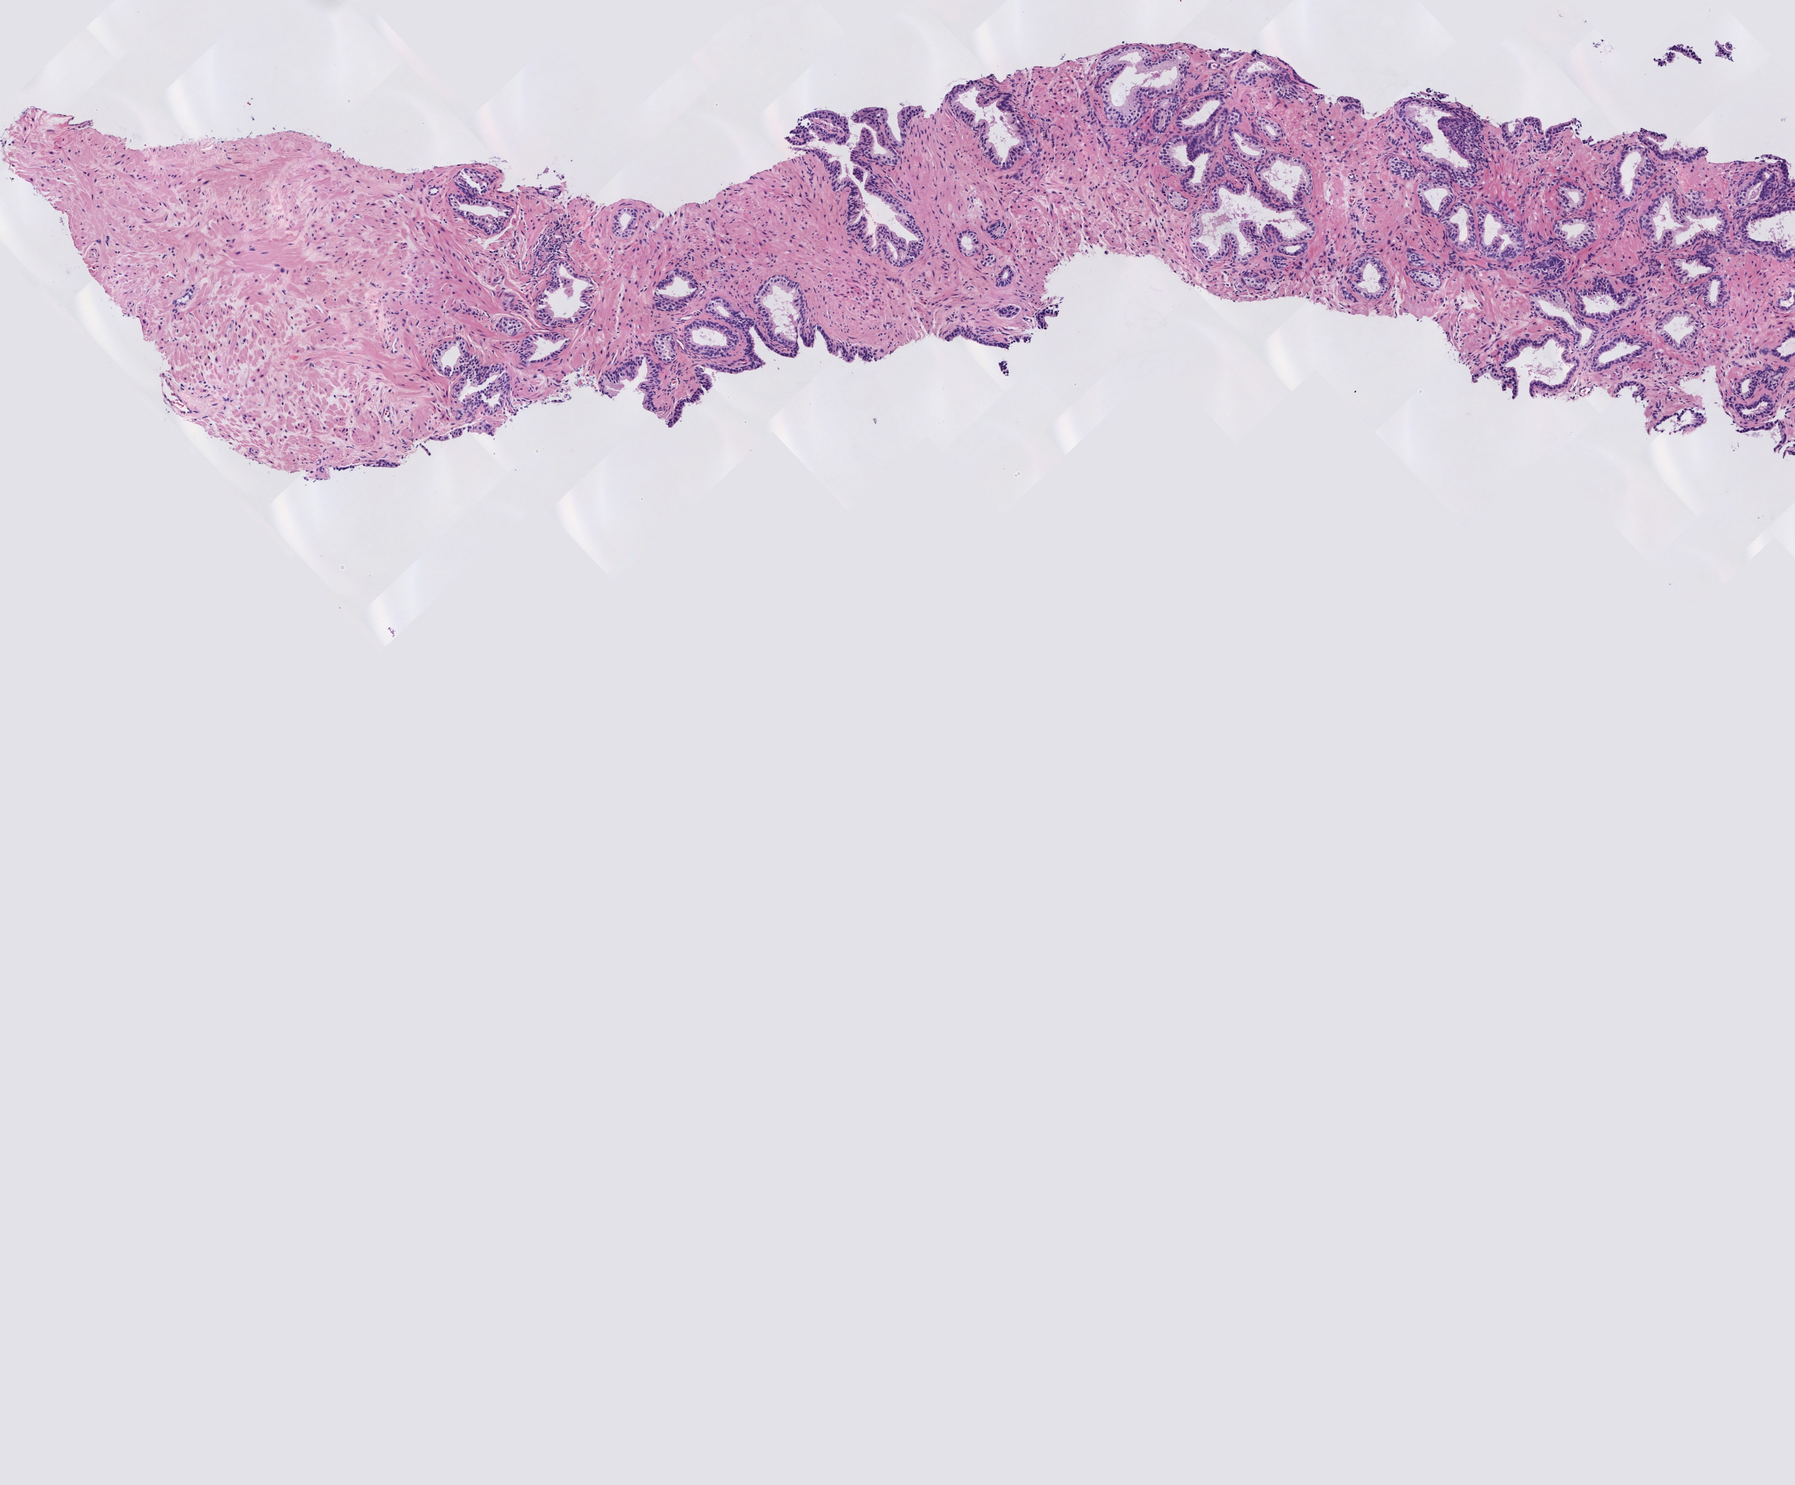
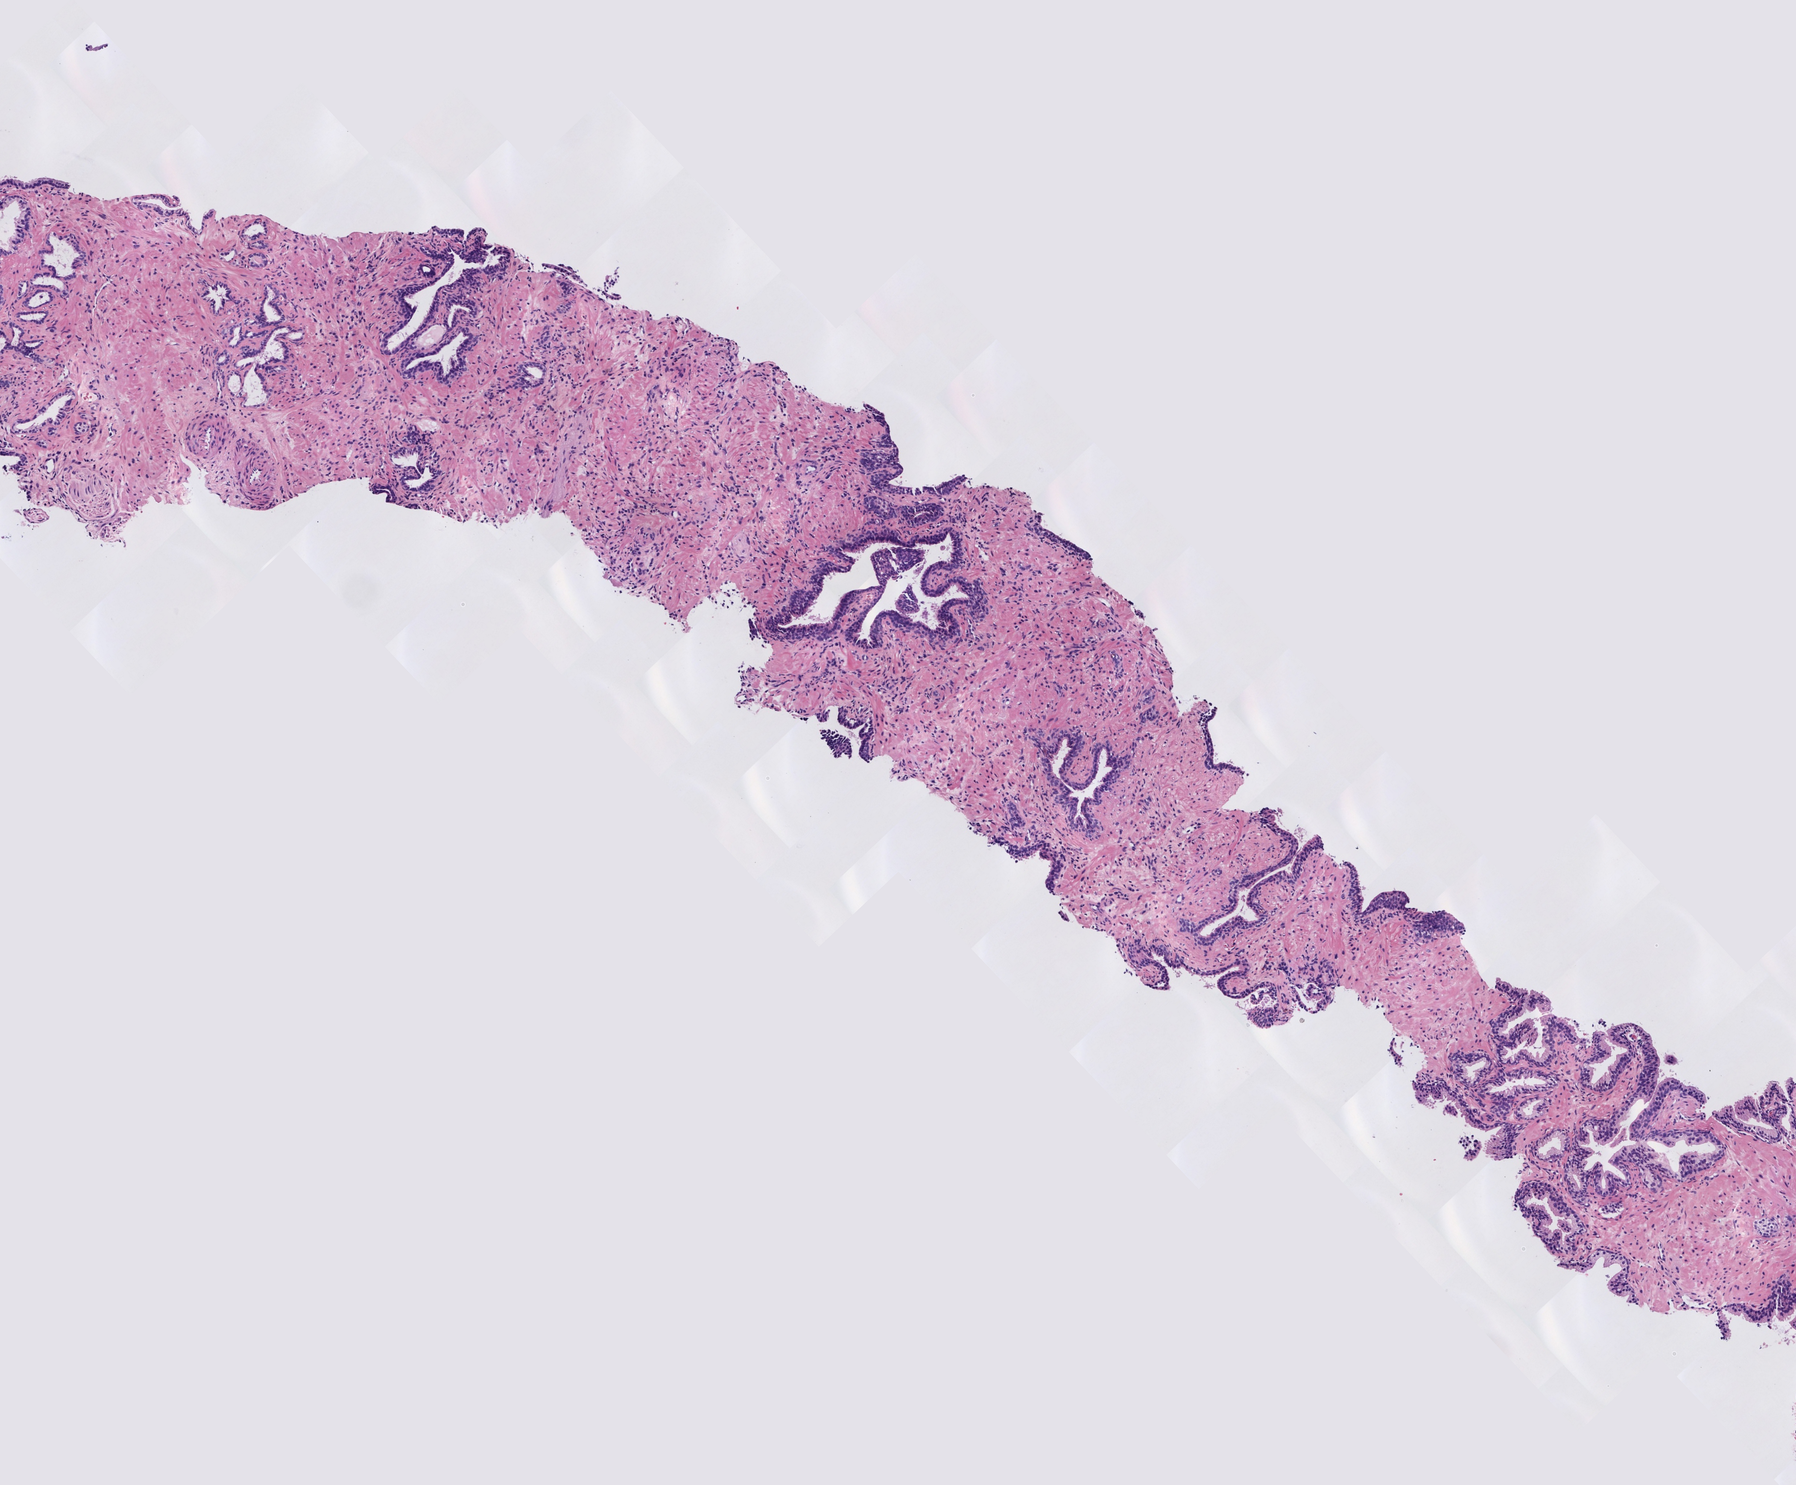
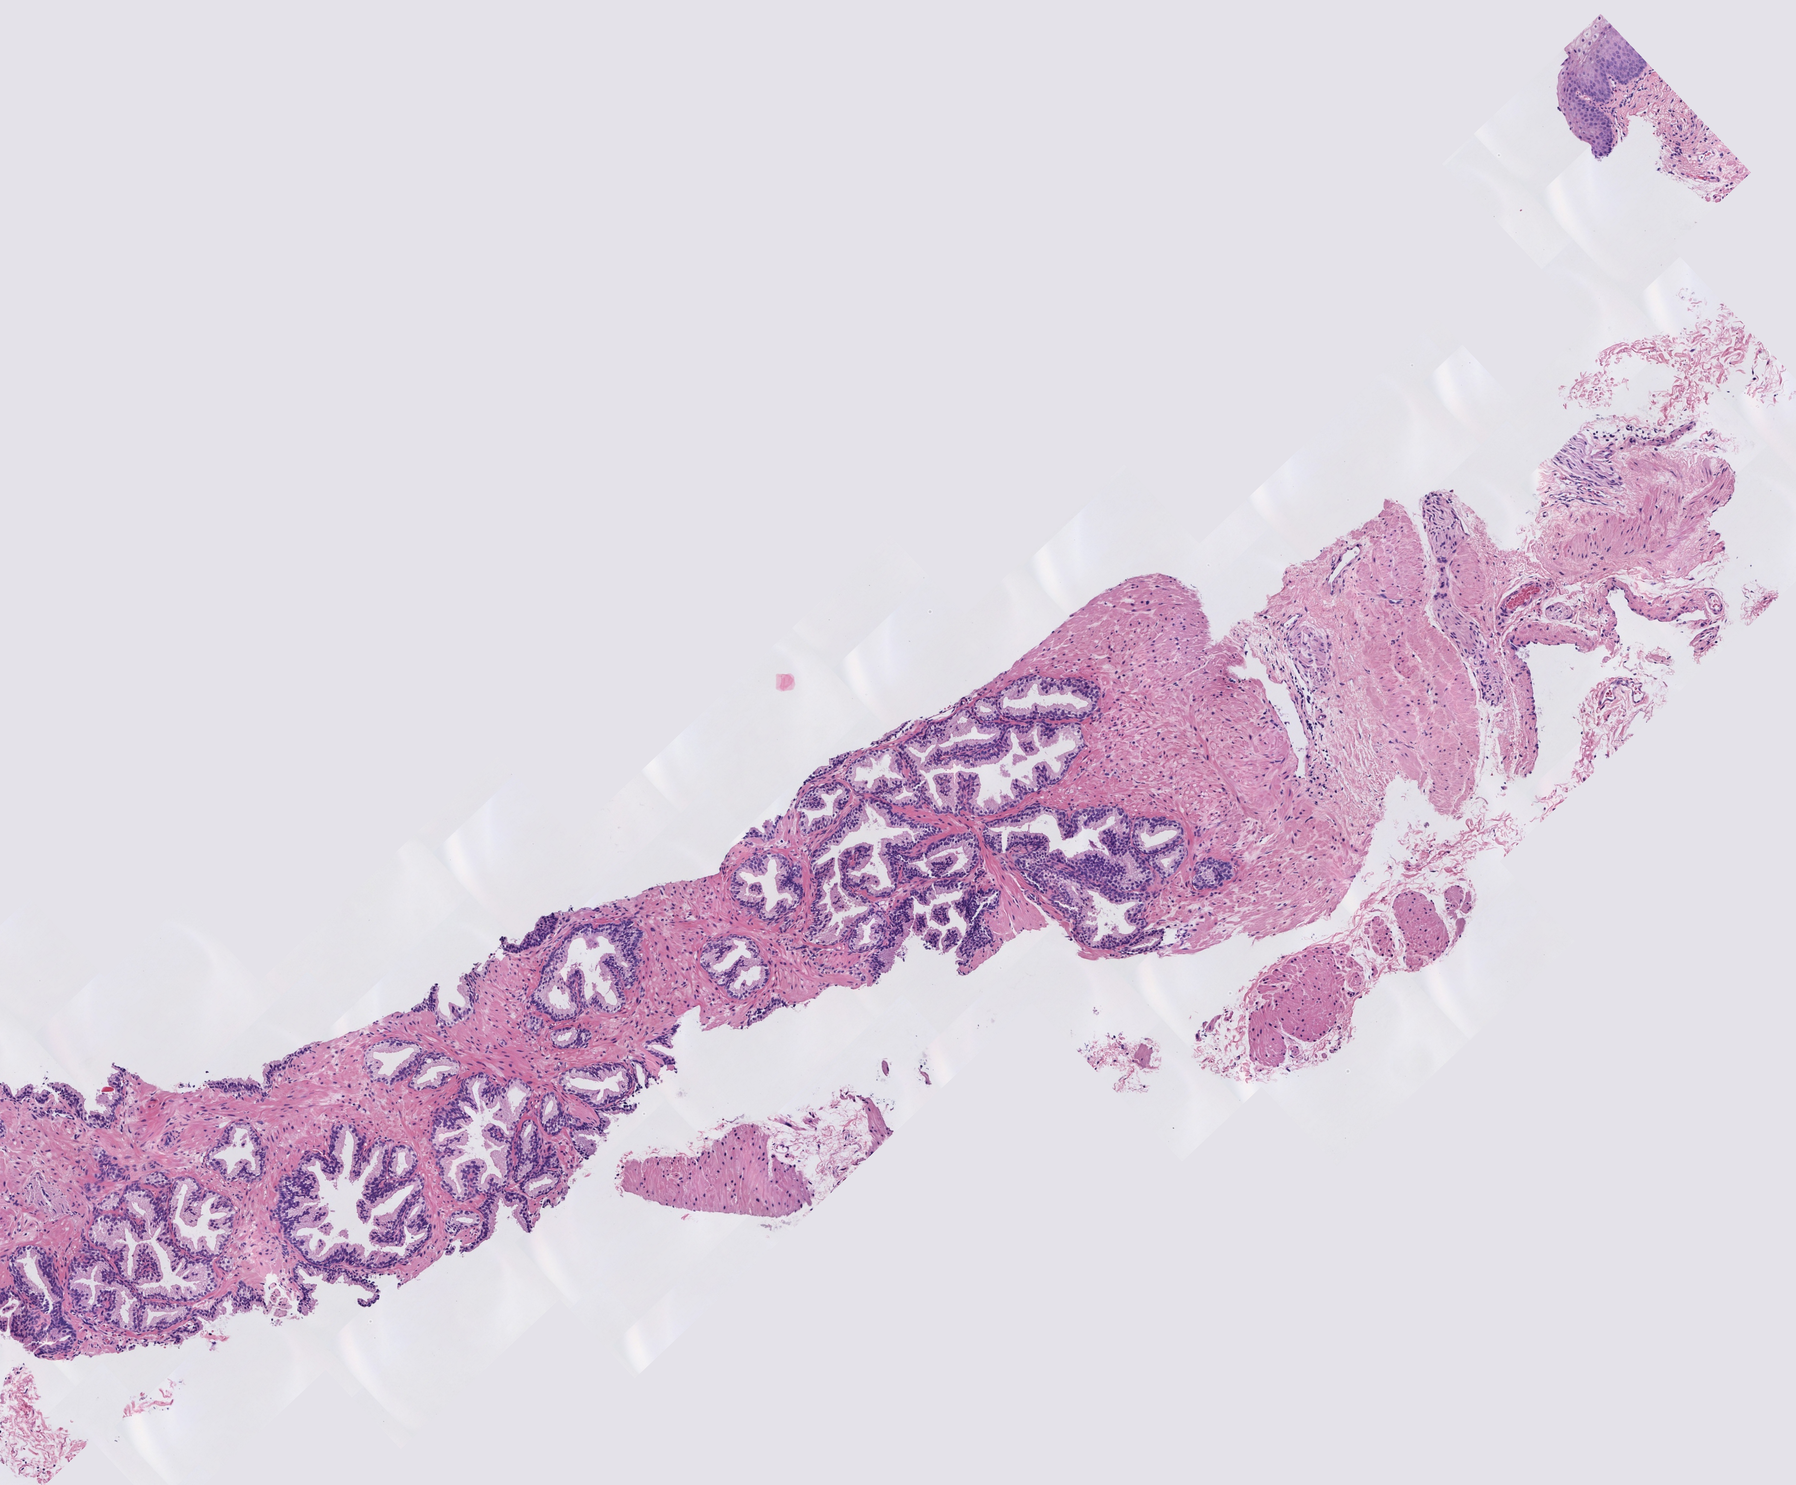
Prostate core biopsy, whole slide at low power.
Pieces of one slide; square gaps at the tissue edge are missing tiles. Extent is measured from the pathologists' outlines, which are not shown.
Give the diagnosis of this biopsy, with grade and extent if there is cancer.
Benign prostatic tissue; no carcinoma.